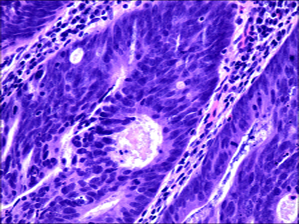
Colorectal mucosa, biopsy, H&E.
This is adenocarcinoma.